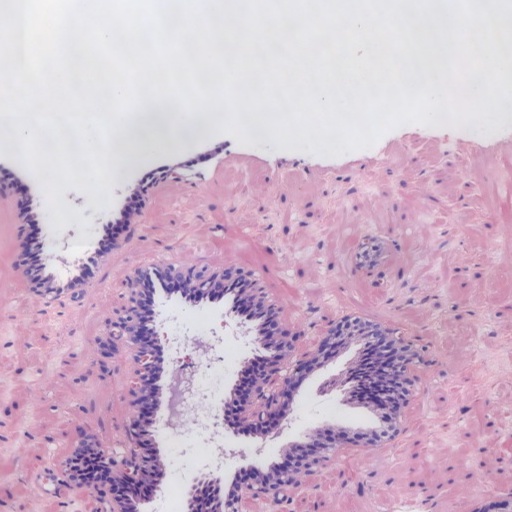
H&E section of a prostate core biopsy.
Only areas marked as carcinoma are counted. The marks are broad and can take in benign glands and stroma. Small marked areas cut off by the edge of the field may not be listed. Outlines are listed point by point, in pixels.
No carcinoma. Benign prostate.